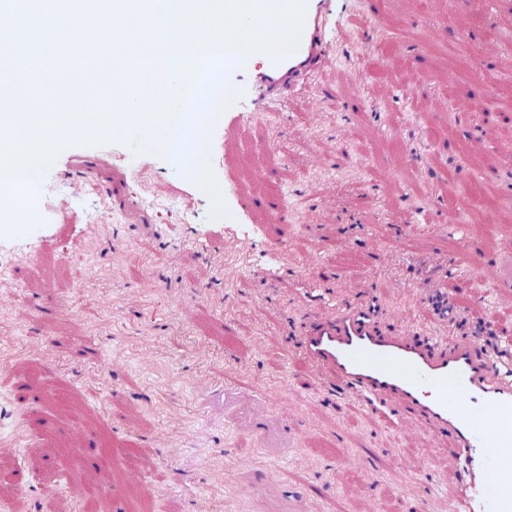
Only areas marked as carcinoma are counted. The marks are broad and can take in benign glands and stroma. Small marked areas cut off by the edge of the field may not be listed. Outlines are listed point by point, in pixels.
H&E section of a prostate core biopsy.
Benign prostatic tissue; no carcinoma.